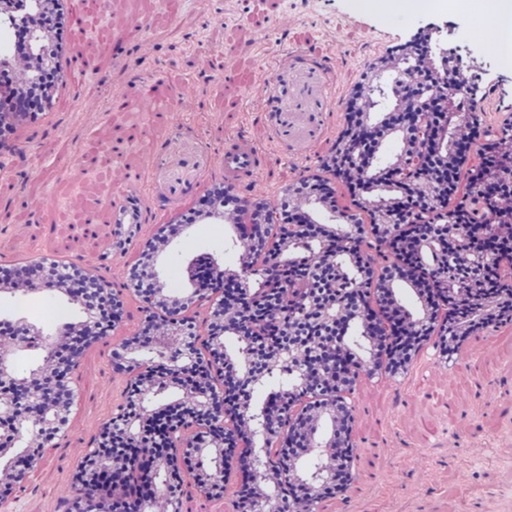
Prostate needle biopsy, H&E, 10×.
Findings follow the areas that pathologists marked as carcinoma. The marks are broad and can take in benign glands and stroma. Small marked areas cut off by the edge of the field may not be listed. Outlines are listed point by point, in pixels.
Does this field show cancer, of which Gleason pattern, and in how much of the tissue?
Yes: prostatic adenocarcinoma, Gleason patterns 4 and 3.
Pattern 4 in about 50% and pattern 3 in about 5% of the tissue.
There is a cribriform component.
Pattern 4:
63,257 34,256 0,265 0,295 13,299 59,294 78,308 77,319 54,326 37,324 25,314 0,315 0,508 66,439 82,410 74,369 88,347 112,336 123,318 124,298 112,281
65,0 0,0 0,18 10,30 10,51 0,52 0,89 5,110 19,122 47,115 61,103
437,23 359,75 342,132 316,163 332,179 298,174 278,208 255,192 210,188 135,259 130,295 153,312 107,356 133,378 54,511 186,511 178,438 187,424 221,423 225,393 243,471 232,511 294,511 272,455 293,408 306,398 353,401 357,377 385,378 368,220 379,263 391,263 386,245 395,267 434,282 444,366 470,337 508,325 511,286 498,264 511,265 511,108 457,192 479,131 477,82 460,53 438,47
Pattern 3:
228,428 205,429 193,433 186,442 185,459 189,478 208,506 223,499 229,489 229,479 236,464 237,441
336,399 317,400 304,407 283,440 281,471 292,497 303,506 317,508 347,490 354,477 351,410
390,264 386,265 388,267 377,280 376,306 388,324 390,358 387,376 392,384 399,384 407,377 419,353 431,345 438,331 441,312 430,284 419,278 417,272 398,269